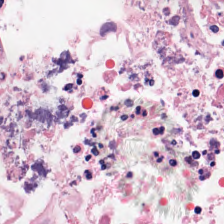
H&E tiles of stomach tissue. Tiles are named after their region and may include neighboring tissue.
Region of debris.